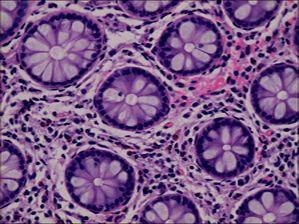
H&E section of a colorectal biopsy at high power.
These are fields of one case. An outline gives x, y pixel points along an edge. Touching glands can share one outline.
Crypts in the picture above:
25,0 0,0 0,40 13,33 26,6
8,140 0,140 0,206 14,200 27,177 25,157
84,15 60,13 41,21 24,38 22,62 33,80 64,84 92,67 101,35 95,23
81,151 66,169 65,182 72,200 99,212 110,212 125,204 134,186 134,173 127,161 100,149
125,67 117,69 99,88 97,111 112,126 136,131 162,115 168,107 168,95 149,72
123,2 134,12 154,16 169,11 178,0 123,0
138,218 138,223 199,223 199,214 193,203 178,194 161,195 149,200
209,19 196,14 186,15 163,30 156,40 157,56 169,71 194,75 216,62 222,52 222,38
224,118 208,126 199,139 197,150 206,172 213,177 231,178 251,164 254,141 246,126 234,118
222,5 235,23 254,27 267,20 279,0 222,0
298,203 283,189 261,190 244,200 239,210 238,222 298,223
269,67 257,75 251,87 255,112 269,123 298,120 298,70 291,65
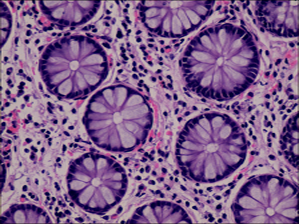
Crypts in the picture above:
0,215 0,223 51,223 40,208 30,204 13,204
39,0 40,8 47,18 65,26 86,22 95,14 100,0
87,36 63,36 51,42 42,54 39,71 52,93 70,98 84,96 107,74 104,50
85,153 68,168 69,194 80,206 93,211 108,210 125,192 124,169 106,156
110,85 89,99 83,123 98,146 128,151 147,135 151,112 148,103 135,90 121,84
129,220 129,223 191,223 180,206 165,201 155,201 137,208
139,12 148,29 161,36 180,37 207,19 214,0 140,0
203,114 185,124 179,133 175,154 185,177 212,182 225,178 241,164 246,142 239,124 228,116
232,24 205,28 186,47 183,73 199,95 228,99 248,87 256,75 259,63 251,38
237,193 234,202 236,223 298,223 298,189 281,177 251,178
256,1 258,21 265,29 276,35 298,35 298,0
298,112 286,123 280,140 282,152 298,169
Findings: bland colorectal crypts without dysplasia.